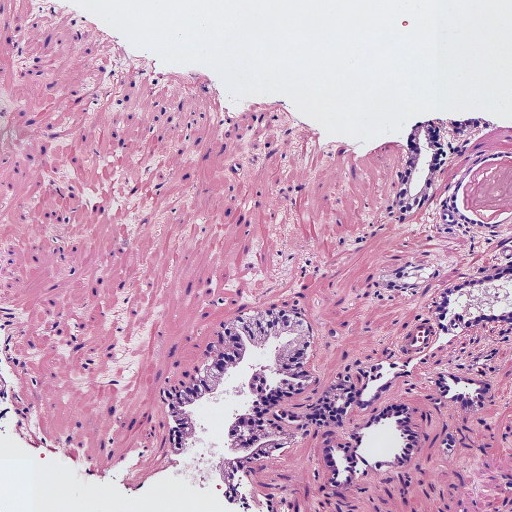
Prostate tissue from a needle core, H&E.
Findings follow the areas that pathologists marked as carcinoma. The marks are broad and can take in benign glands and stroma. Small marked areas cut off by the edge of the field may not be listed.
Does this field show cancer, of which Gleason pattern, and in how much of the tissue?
No carcinoma. Benign prostate.